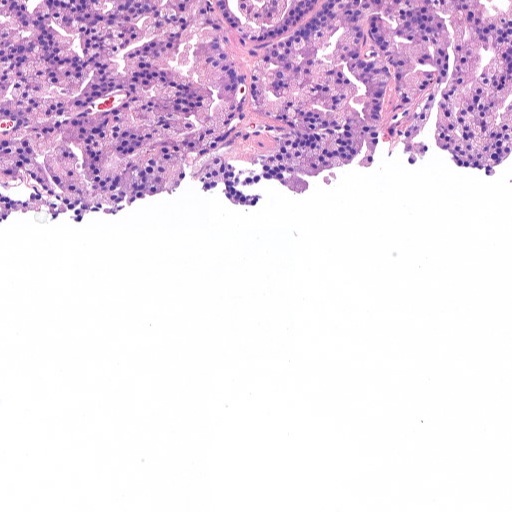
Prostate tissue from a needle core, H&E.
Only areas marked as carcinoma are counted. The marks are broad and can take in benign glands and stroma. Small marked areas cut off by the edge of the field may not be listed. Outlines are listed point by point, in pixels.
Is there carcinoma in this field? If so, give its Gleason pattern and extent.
Yes: prostatic adenocarcinoma, Gleason pattern 4.
Pattern 4 in about 90% of the tissue.
No cribriform glands.
Pattern 4:
(0, 0) (2, 187) (123, 194) (387, 134) (511, 146) (511, 0)